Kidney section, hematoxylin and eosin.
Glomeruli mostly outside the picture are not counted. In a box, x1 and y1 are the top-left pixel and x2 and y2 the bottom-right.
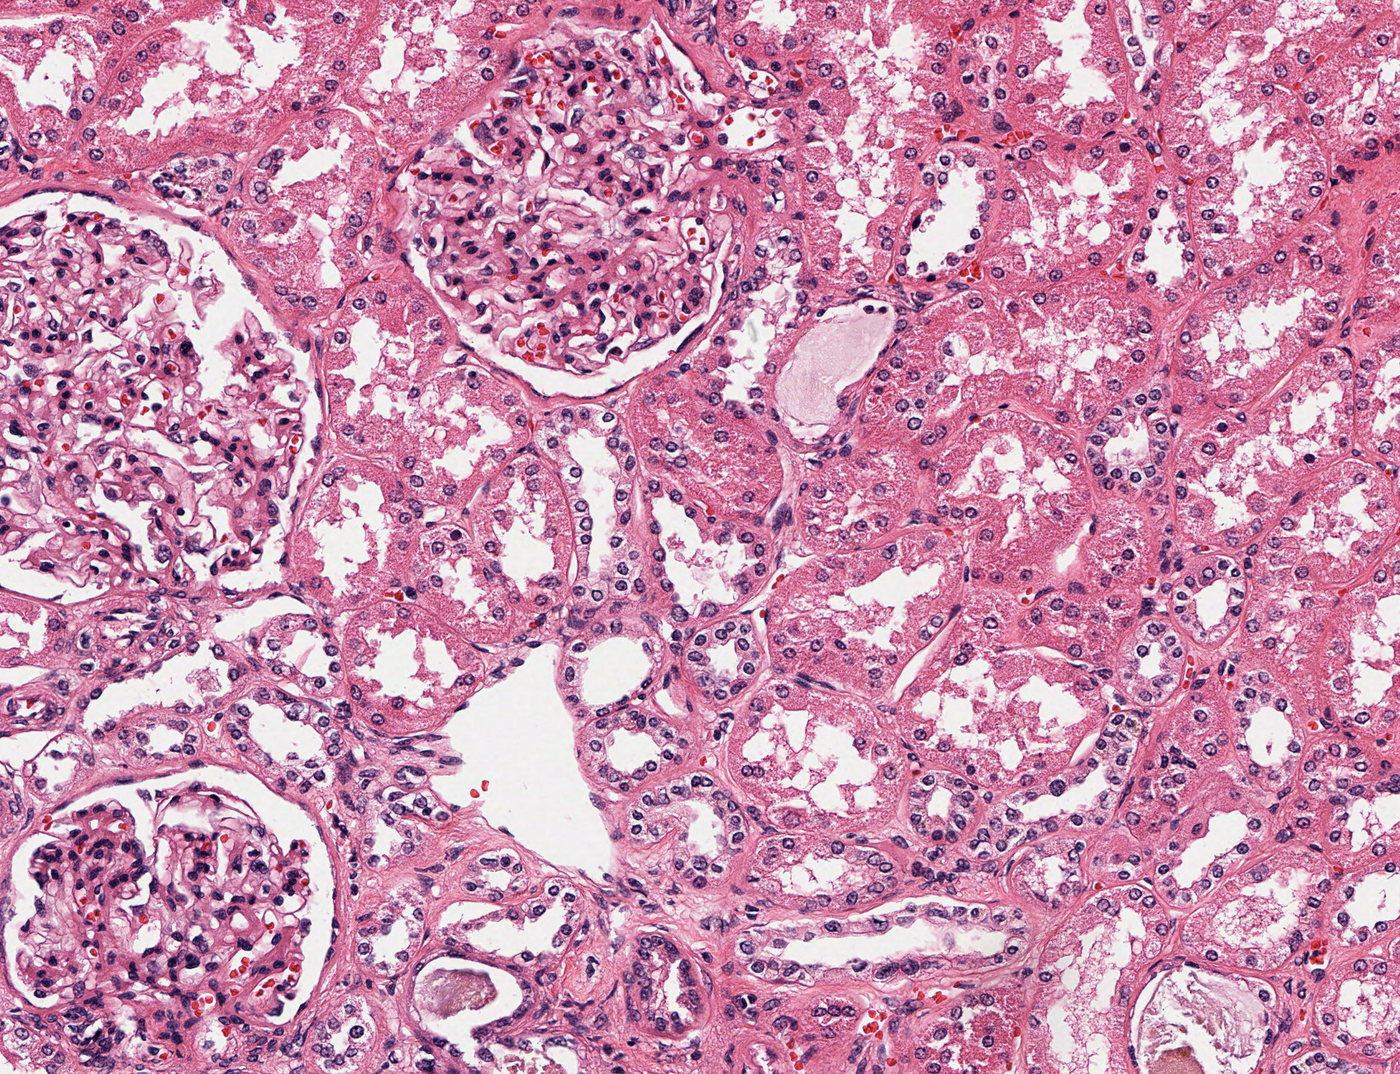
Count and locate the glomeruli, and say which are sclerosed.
3 glomeruli, none sclerotic.
Non-sclerosed:
- x1=0 y1=172 x2=335 y2=623 (cut by the edge)
- x1=0 y1=752 x2=352 y2=1073 (cut by the edge)
- x1=384 y1=6 x2=748 y2=409